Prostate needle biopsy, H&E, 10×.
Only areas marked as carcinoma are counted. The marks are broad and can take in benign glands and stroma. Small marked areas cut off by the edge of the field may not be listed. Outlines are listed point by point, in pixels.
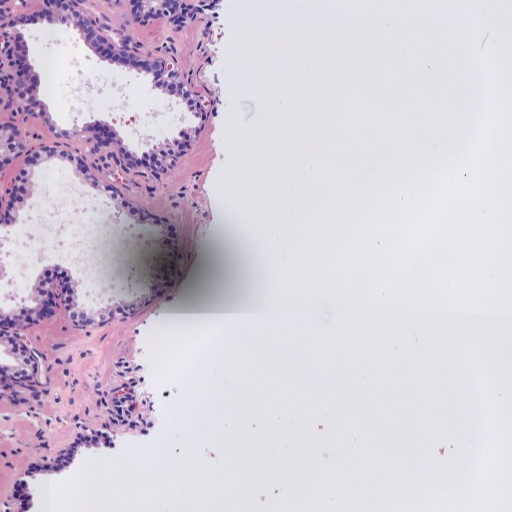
No carcinoma. Benign prostate.